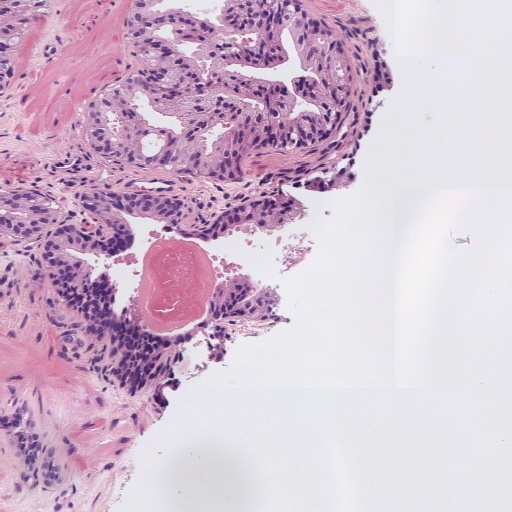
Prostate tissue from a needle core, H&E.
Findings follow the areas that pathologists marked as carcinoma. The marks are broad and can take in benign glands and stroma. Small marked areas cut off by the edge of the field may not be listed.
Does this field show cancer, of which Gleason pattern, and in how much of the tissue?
Yes: prostatic adenocarcinoma, Gleason pattern 4.
Pattern 4 in about 30% of the tissue.
Cribriform glands are present.